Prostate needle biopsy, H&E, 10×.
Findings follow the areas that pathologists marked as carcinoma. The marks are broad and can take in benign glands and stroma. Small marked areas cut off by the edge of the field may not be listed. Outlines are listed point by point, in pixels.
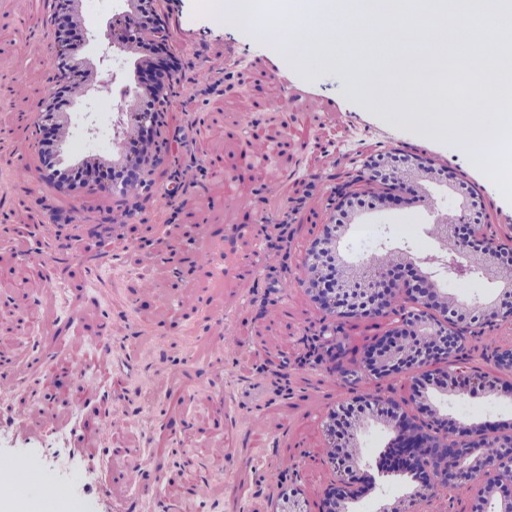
No carcinoma. Benign prostate.